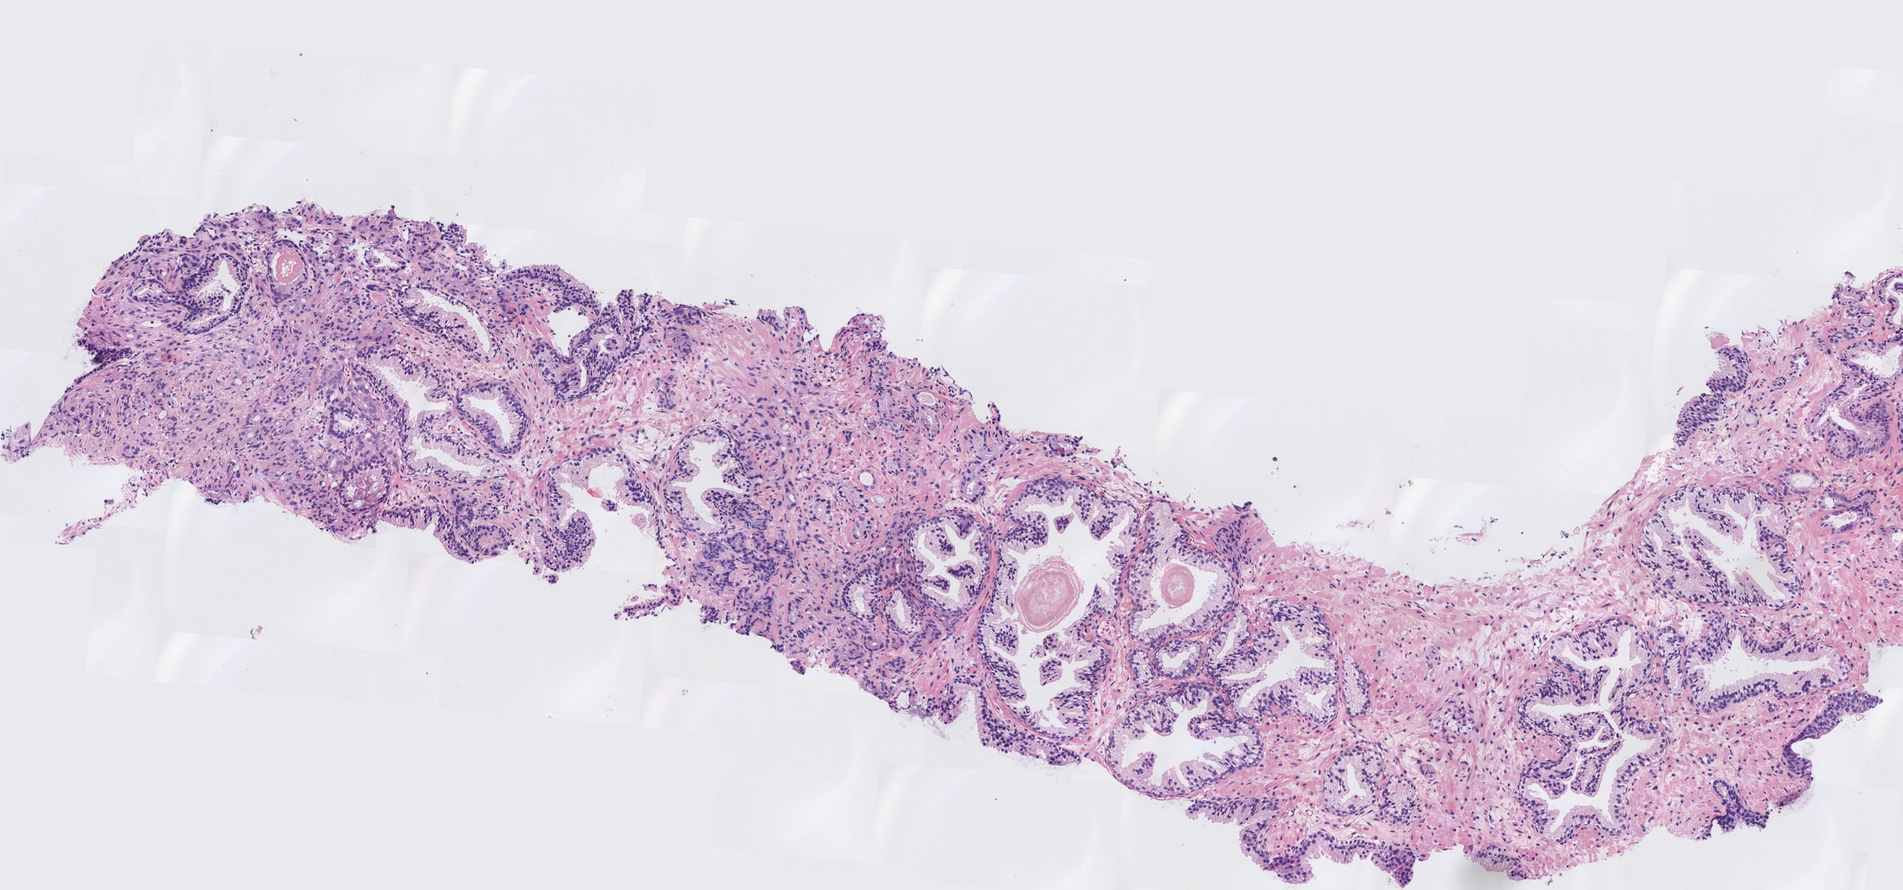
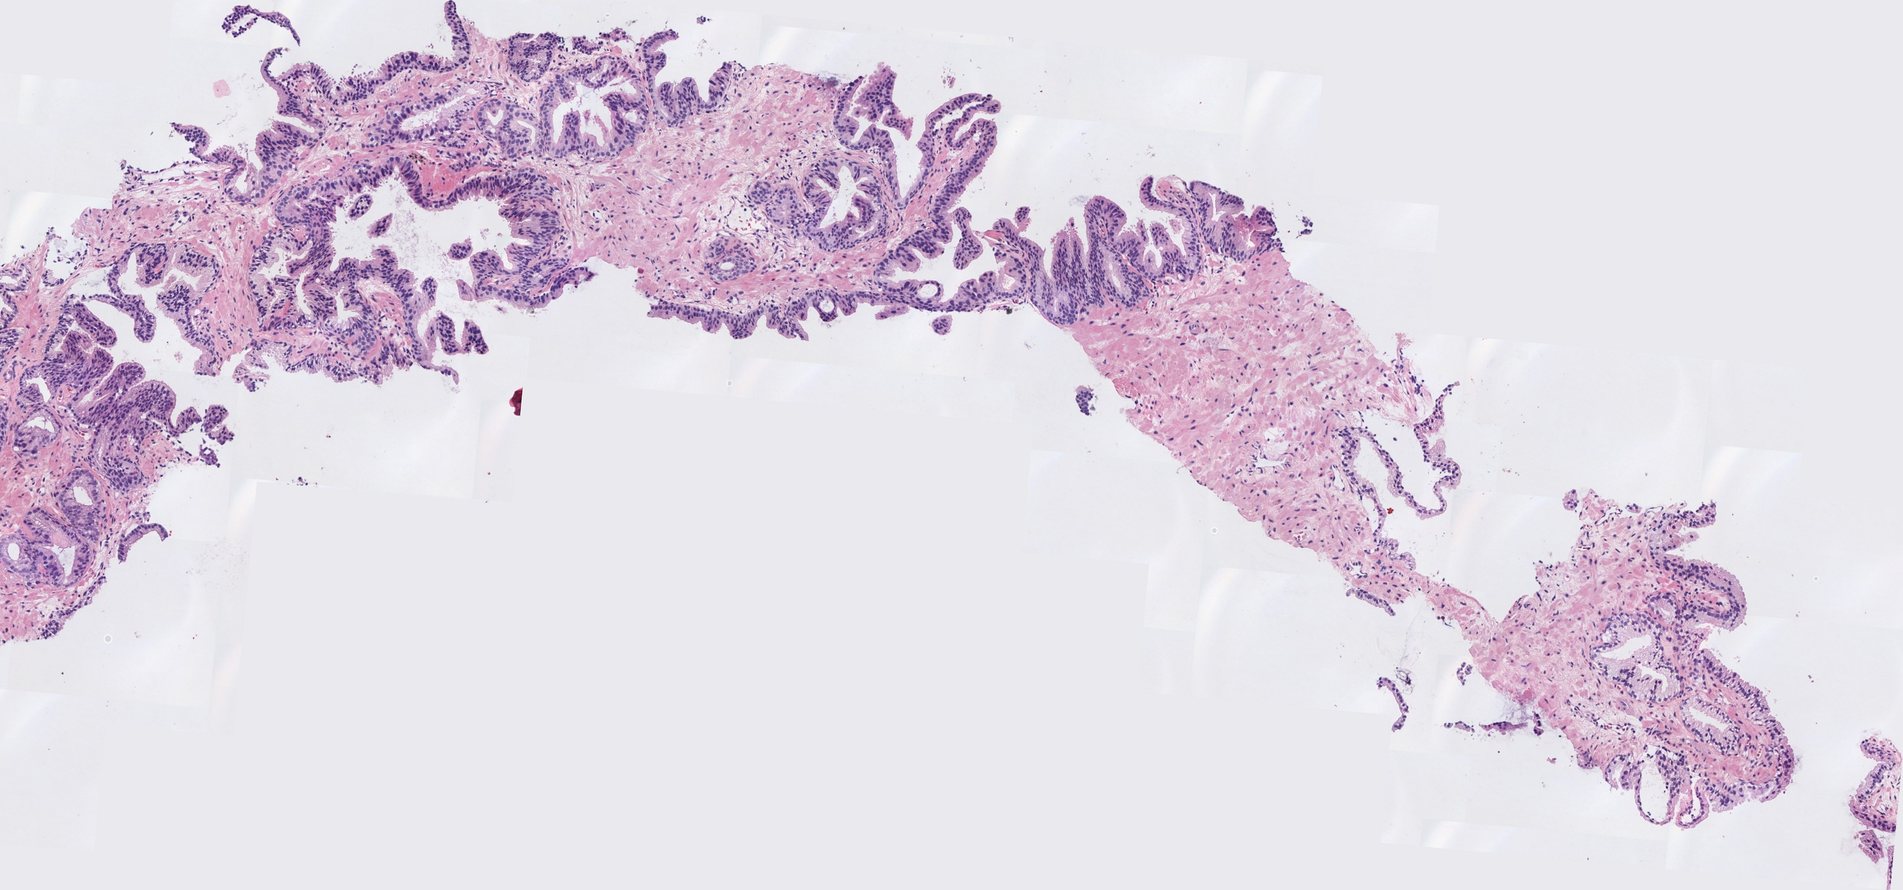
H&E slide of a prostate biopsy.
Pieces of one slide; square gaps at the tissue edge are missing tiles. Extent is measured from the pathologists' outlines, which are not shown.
Adenocarcinoma of the prostate. The tumor in these pieces is Gleason patterns 4 and 3 and involves about 10% of the tissue.
The biopsy was reported as Gleason score 4+5=9, grade group 5.